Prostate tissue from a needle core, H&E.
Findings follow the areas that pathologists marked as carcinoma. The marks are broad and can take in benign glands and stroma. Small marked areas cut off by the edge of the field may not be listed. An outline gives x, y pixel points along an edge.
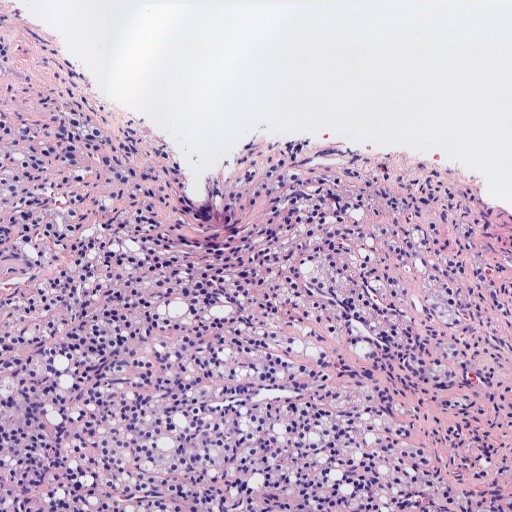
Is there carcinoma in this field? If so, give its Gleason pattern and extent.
Yes: prostatic adenocarcinoma, Gleason pattern 4.
Pattern 4 in about 90% of the tissue.
Pattern 4:
39,57 1,125 0,511 511,511 511,249 483,258 467,213 373,159 270,169 176,228 136,199 127,115